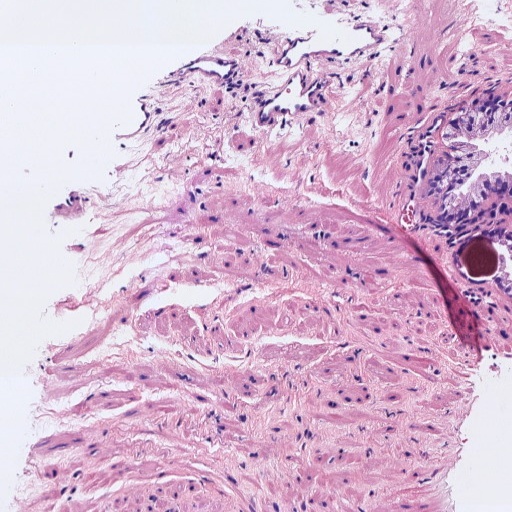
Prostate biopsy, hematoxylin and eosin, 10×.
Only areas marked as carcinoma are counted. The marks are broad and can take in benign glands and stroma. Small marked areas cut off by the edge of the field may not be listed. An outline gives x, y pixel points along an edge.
No carcinoma. Benign prostate.